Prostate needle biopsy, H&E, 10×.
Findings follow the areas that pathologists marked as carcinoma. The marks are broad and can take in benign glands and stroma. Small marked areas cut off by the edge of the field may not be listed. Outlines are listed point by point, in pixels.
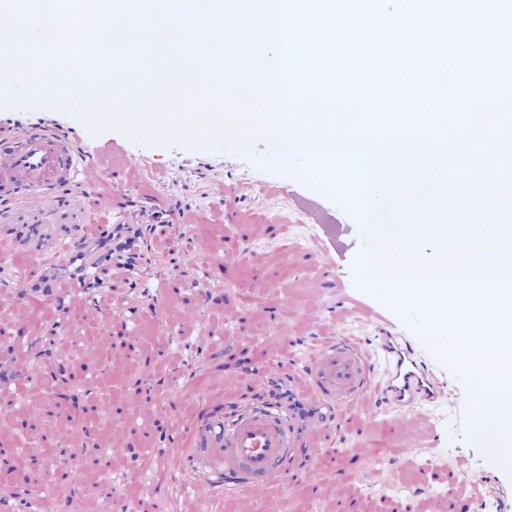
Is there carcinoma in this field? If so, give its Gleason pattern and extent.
No carcinoma. Benign prostate.